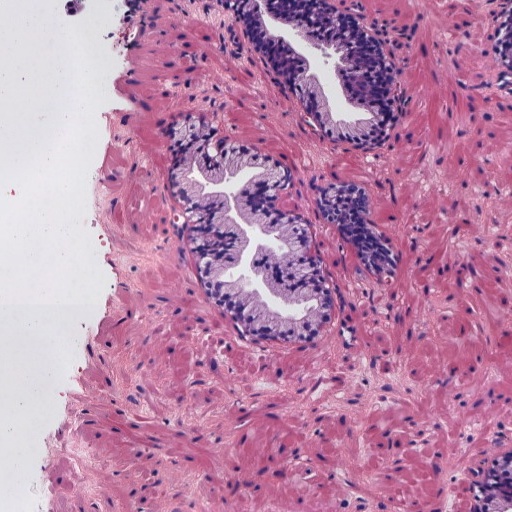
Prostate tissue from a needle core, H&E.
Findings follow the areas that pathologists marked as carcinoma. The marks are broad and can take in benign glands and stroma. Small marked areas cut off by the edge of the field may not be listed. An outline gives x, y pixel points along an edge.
No carcinoma. Benign prostate.